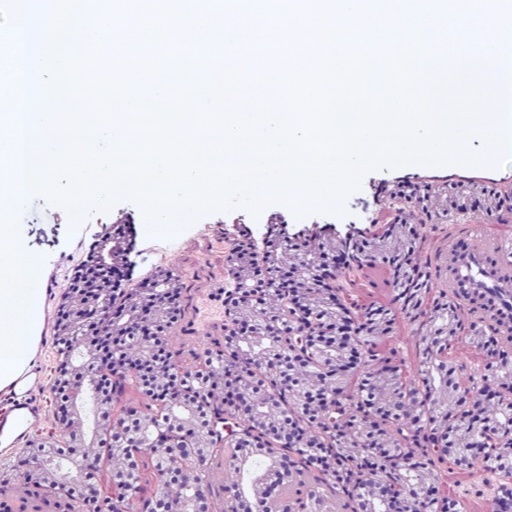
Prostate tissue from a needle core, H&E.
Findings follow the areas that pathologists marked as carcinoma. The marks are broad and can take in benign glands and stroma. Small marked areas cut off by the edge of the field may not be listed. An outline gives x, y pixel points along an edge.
Adenocarcinoma, Gleason pattern 4 in nearly all of the tissue.
Pattern 4:
(511, 178) (399, 182) (349, 220) (216, 218) (178, 245) (141, 243) (136, 215) (87, 236) (43, 285) (57, 402) (30, 463) (0, 467) (0, 511) (511, 511) (511, 359) (431, 255) (511, 218)